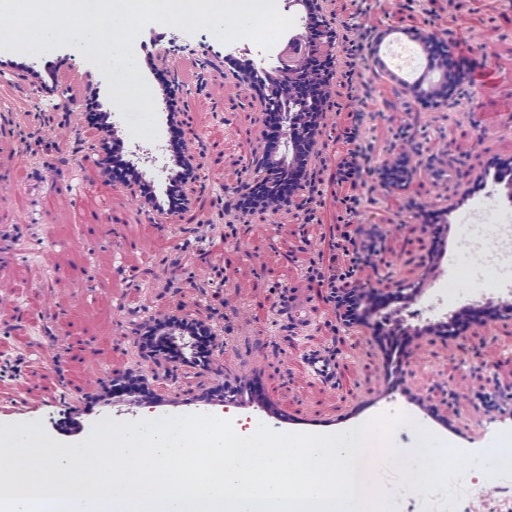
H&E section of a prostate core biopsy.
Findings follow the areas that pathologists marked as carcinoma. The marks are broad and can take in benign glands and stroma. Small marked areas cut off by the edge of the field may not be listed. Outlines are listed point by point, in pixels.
No carcinoma. Benign prostate.